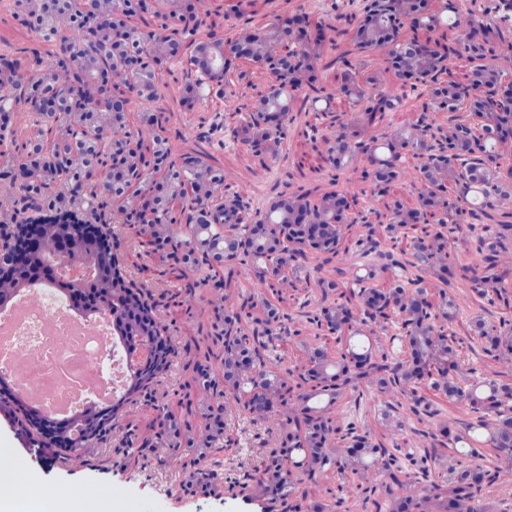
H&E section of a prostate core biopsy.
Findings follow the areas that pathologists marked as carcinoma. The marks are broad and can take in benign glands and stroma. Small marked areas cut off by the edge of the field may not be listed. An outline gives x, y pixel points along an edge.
Adenocarcinoma of the prostate, Gleason pattern 4 in nearly all of the tissue.
Cribriform pattern: absent.
Pattern 4:
(0, 0) (3, 412) (168, 508) (511, 511) (511, 25) (448, 0)